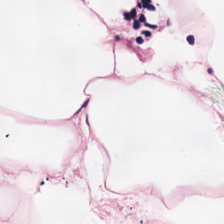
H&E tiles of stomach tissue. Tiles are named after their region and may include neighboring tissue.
Tissue class: adipose tissue.